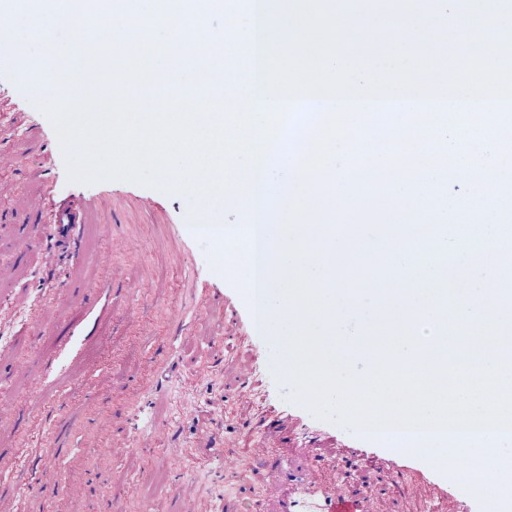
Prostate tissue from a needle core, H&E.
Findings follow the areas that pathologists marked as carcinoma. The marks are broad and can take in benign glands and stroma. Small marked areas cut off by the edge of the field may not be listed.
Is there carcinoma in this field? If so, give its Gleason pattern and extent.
Benign prostatic tissue; no carcinoma.